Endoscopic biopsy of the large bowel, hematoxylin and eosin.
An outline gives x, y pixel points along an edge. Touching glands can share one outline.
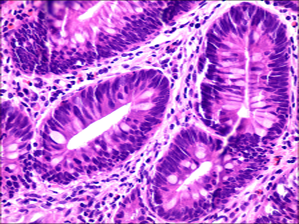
Diagnosis: low-grade intraepithelial neoplasia.
Glands:
(9, 101) (0, 103) (2, 199) (8, 199) (24, 181) (29, 181) (31, 174) (28, 142) (31, 135) (30, 126) (22, 106) (14, 107)
(12, 58) (18, 68) (65, 72) (143, 40) (189, 4) (187, 0) (50, 0) (38, 20) (23, 25) (12, 40)
(165, 76) (158, 70) (137, 69) (132, 75) (63, 96) (41, 133) (44, 147) (34, 152) (35, 169) (44, 179) (62, 183) (81, 171) (103, 166) (110, 169) (137, 149) (144, 134) (163, 118) (168, 98)
(250, 3) (231, 7) (207, 32) (201, 104) (229, 146) (184, 129) (158, 162) (152, 209) (168, 223) (202, 223) (268, 160) (263, 153) (287, 122) (285, 26)